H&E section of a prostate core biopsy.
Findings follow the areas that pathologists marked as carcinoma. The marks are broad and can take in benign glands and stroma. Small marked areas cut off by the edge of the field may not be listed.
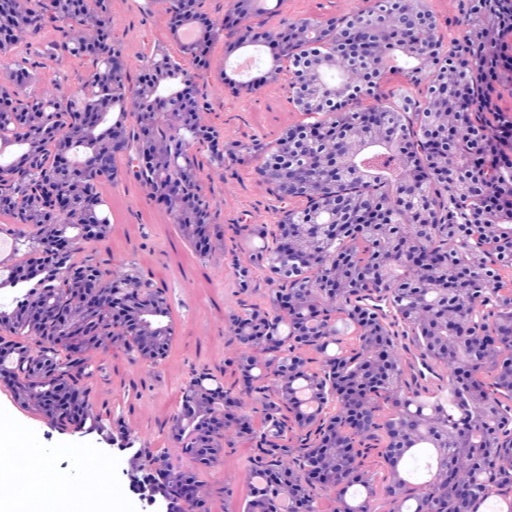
Adenocarcinoma, Gleason pattern 4 in nearly all of the tissue.